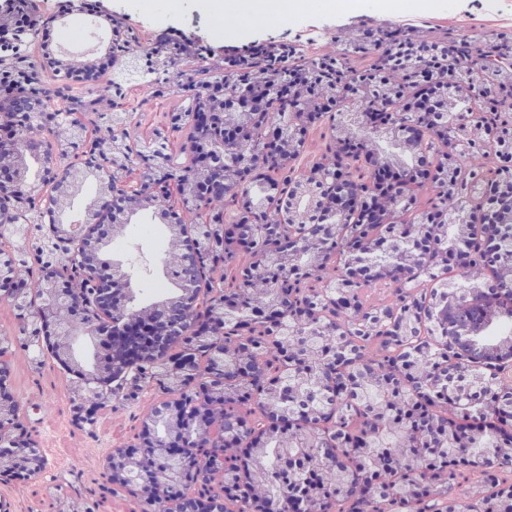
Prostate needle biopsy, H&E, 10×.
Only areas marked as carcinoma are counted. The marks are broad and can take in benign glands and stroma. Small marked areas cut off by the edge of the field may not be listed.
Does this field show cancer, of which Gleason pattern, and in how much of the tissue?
Yes: prostatic adenocarcinoma, Gleason pattern 4.
Pattern 4 in nearly all of the tissue.
No cribriform glands.